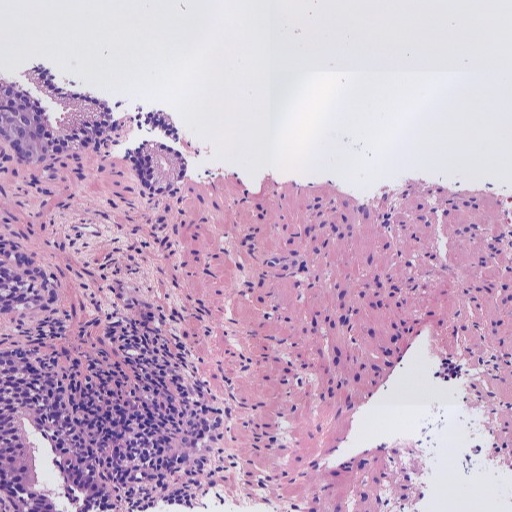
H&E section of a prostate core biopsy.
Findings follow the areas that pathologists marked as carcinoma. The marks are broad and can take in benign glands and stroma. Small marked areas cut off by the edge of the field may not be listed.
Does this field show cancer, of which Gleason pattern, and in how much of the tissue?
No carcinoma. Benign prostate.